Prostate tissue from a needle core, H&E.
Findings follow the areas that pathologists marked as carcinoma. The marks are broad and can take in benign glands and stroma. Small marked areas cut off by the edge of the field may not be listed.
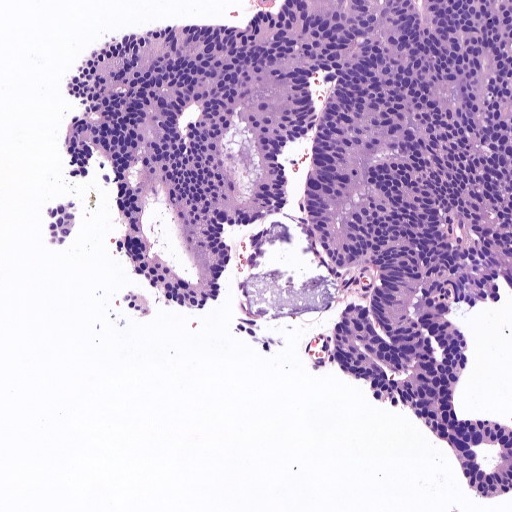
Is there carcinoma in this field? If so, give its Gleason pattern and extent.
Yes: prostatic adenocarcinoma, Gleason pattern 4.
Pattern 4 in about 70% of the tissue.
Cribriform glands are present.